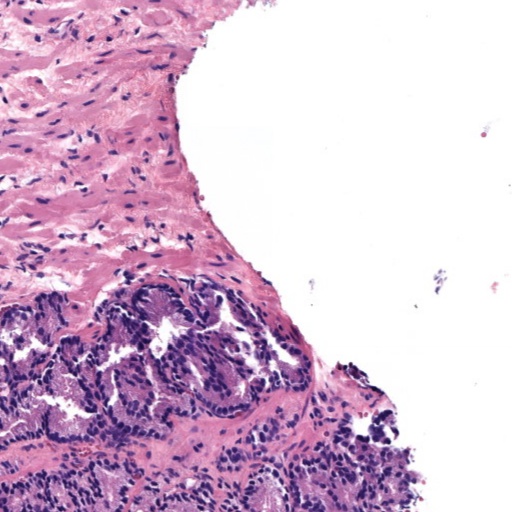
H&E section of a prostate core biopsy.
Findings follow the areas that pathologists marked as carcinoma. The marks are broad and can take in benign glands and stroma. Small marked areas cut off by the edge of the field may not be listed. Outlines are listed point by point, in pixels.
Diagnosis: prostatic adenocarcinoma
Gleason pattern 4: about 40% of the tissue
No cribriform glands.
Pattern 4:
407,467 381,448 329,437 335,446 229,482 217,508 213,479 190,476 161,488 150,481 135,491 136,471 87,459 0,479 0,511 393,511 407,495
305,389 263,329 278,339 242,292 213,278 197,279 180,292 165,281 137,282 129,305 111,302 102,309 101,328 84,345 66,323 69,301 62,294 39,294 31,306 0,308 0,452 36,442 83,447 116,438 167,444 176,433 172,418 192,425 205,419 232,423 274,396 301,396